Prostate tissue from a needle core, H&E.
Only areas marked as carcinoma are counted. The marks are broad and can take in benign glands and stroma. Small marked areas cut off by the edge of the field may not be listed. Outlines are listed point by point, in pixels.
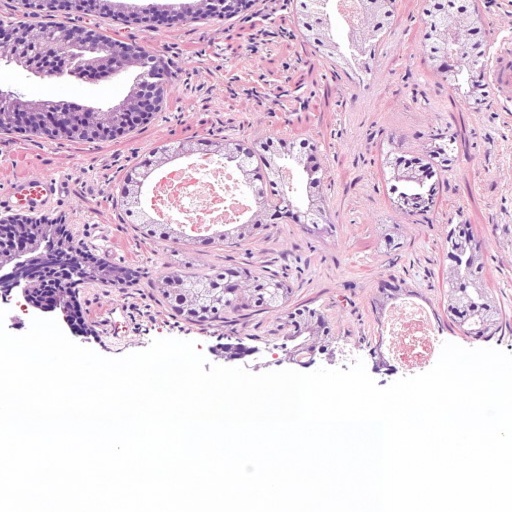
Adenocarcinoma of the prostate, Gleason pattern 3 in about 45% of the tissue.
Pattern 3:
(108, 172) (111, 214) (144, 248) (232, 274) (357, 285) (401, 273) (435, 323) (468, 342) (511, 321) (464, 175) (489, 0) (290, 0) (292, 95) (279, 119) (181, 127)